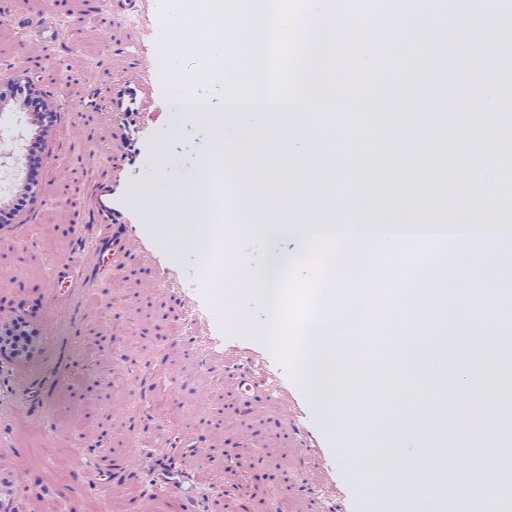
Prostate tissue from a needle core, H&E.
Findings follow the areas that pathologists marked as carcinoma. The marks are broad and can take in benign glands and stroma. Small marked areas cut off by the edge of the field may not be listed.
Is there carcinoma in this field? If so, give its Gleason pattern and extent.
Benign prostatic tissue; no carcinoma.